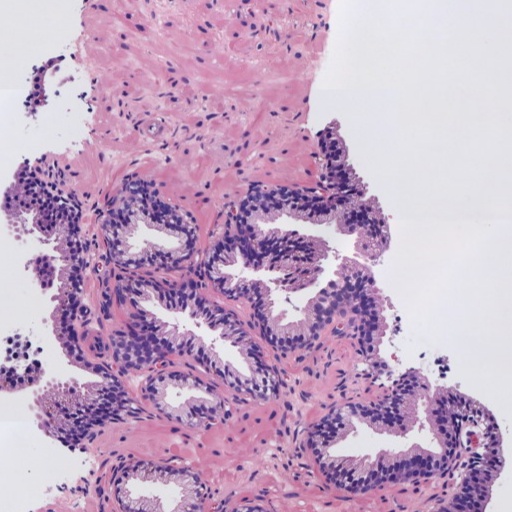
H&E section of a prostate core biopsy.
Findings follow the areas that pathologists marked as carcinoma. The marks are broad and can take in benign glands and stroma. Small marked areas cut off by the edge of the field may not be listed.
No carcinoma. Benign prostate.